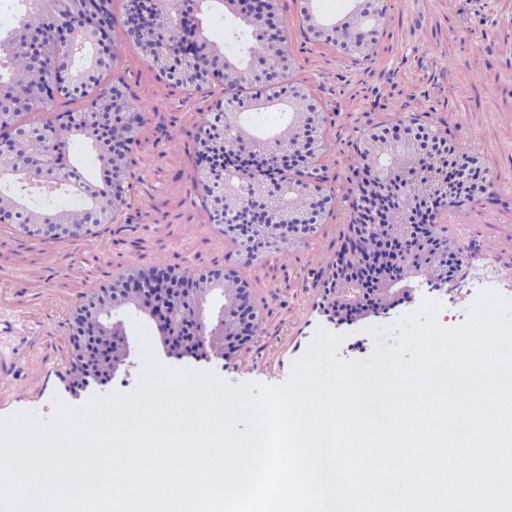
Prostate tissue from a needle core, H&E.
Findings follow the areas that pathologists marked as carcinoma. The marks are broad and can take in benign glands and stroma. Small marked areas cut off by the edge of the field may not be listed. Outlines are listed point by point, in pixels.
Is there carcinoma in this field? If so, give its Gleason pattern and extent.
Yes: adenocarcinoma, Gleason pattern 4.
Pattern 4 in about 70% of the tissue.
There is a cribriform component.
Pattern 4:
16,0 15,23 0,30 1,232 97,241 149,194 154,141 170,156 190,211 224,236 219,253 129,265 78,292 57,331 84,374 110,377 122,364 128,327 109,322 122,305 145,305 174,349 195,350 211,292 222,286 227,302 212,341 219,354 239,359 272,313 270,271 333,223 306,284 309,304 326,314 379,312 407,297 424,274 458,283 471,266 462,274 470,250 437,220 495,192 498,156 463,142 433,114 374,115 343,138 333,134 383,53 398,0 351,0 334,20 318,19 315,0
433,0 441,3 470,36 486,36 495,32 492,23 492,11 495,6 493,0